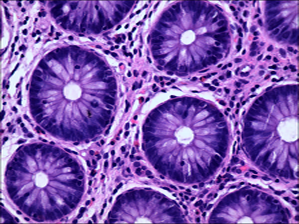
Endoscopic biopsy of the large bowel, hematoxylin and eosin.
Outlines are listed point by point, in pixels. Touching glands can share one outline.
Findings: benign colorectal glands without dysplasia.
Glands:
23,143 7,163 4,180 10,196 28,215 60,218 80,199 84,169 74,154 55,145
57,48 33,72 30,111 36,123 57,138 88,142 113,121 114,76 86,45
51,16 64,28 88,36 116,24 134,0 49,0
105,223 187,223 181,206 151,188 126,190 121,193
160,103 143,124 142,147 147,159 164,177 177,182 206,180 227,146 221,113 212,101 192,97
207,0 175,0 151,27 154,58 178,75 215,63 228,52 228,23 221,9
208,222 287,223 287,215 280,203 269,194 245,186 226,195 213,210
298,84 275,85 243,117 241,148 258,168 275,177 298,179
266,0 265,14 269,29 278,42 290,46 298,45 298,0